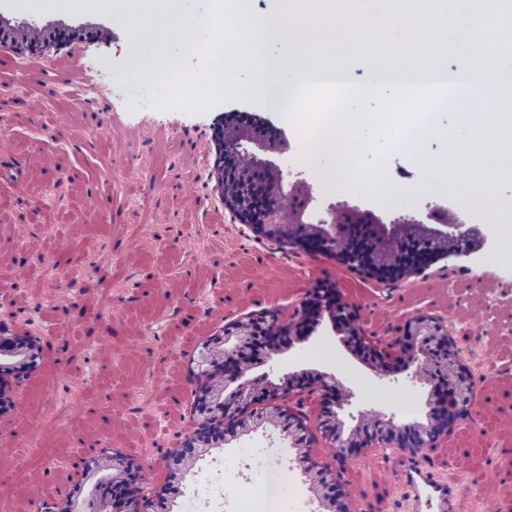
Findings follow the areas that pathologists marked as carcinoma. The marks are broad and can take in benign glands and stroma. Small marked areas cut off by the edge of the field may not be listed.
H&E section of a prostate core biopsy.
Benign prostatic tissue; no carcinoma.